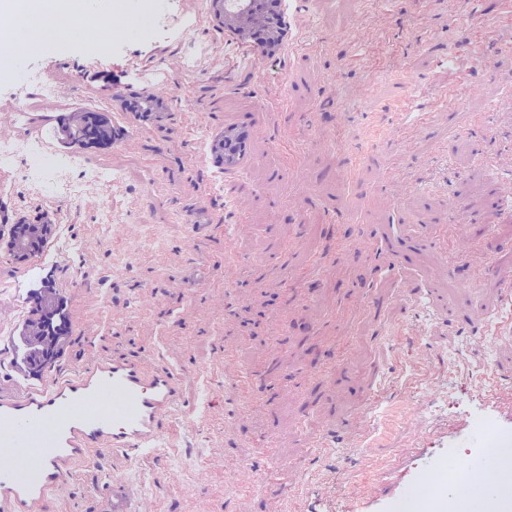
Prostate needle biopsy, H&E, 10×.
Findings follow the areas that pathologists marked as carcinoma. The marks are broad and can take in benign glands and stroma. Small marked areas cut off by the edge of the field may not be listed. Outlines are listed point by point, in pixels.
Adenocarcinoma, Gleason pattern 3 in about 25% of the tissue.
Pattern 3:
304,0 178,0 148,46 77,56 34,75 44,89 0,90 0,399 11,411 76,394 99,346 91,239 68,172 143,171 213,224 259,217 281,186